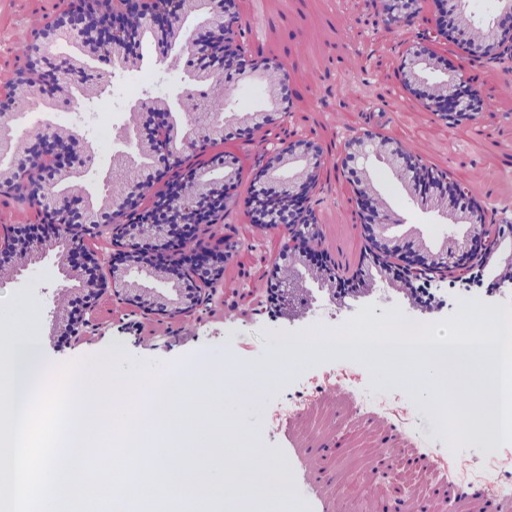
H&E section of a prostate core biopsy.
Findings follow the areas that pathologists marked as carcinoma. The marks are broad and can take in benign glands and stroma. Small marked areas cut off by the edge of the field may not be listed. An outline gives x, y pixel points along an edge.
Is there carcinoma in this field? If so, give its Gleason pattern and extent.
No carcinoma. Benign prostate.